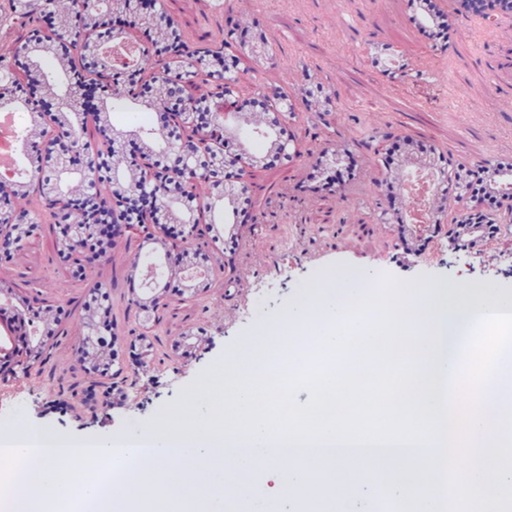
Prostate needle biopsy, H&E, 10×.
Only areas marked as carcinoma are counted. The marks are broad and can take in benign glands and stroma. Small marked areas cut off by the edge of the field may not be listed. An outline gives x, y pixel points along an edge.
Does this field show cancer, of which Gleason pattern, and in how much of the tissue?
Yes: adenocarcinoma, Gleason pattern 4.
Pattern 4 in about 65% of the tissue.
Pattern 4:
0,273 0,384 7,377 17,381 48,364 64,346 64,313 57,302 43,291 29,288
0,0 0,270 47,237 64,264 83,273 139,247 134,265 90,284 75,308 73,371 109,395 113,411 137,402 121,363 119,305 129,293 136,301 124,347 137,381 169,356 189,360 212,350 201,326 164,333 159,308 210,295 219,265 243,255 259,199 256,175 301,173 304,164 299,195 312,204 354,182 355,156 374,152 384,170 381,228 406,262 441,242 465,259 494,246 502,211 511,221 511,159 459,161 429,130 383,128 356,144 323,146 304,164 299,120 335,135 337,97 304,57 292,95 270,80 240,97 240,80 268,75 277,61 274,40 250,11 232,11 226,34 206,46 187,40 159,0
362,35 361,40 365,42 365,60 385,87 394,87 405,93 440,95 440,81 437,75 402,56 397,56 394,49 375,35
406,0 408,19 416,27 416,30 427,32 432,40 439,45 442,52 456,54 455,45 457,44 456,29 442,9 446,2 462,3 475,10 477,17 511,28 511,0